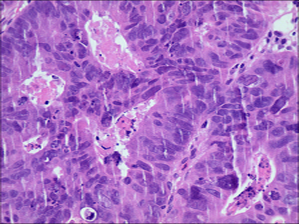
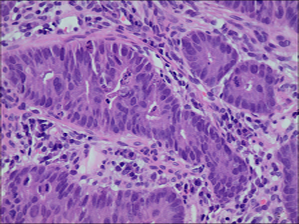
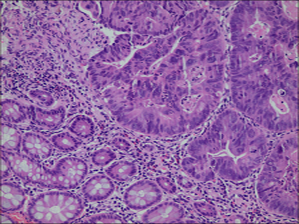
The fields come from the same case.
H&E section of a colorectal biopsy at high power.
Diagnosis: colorectal adenocarcinoma.